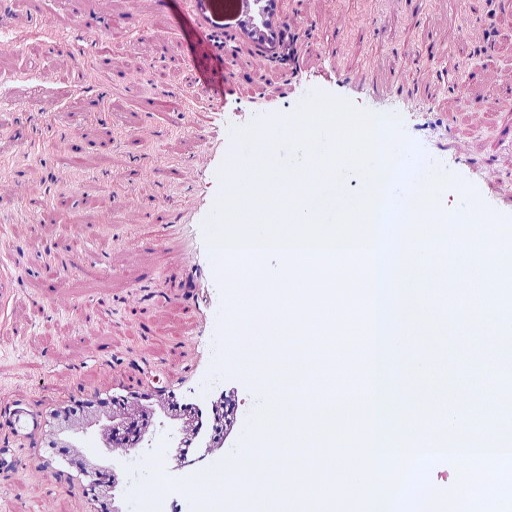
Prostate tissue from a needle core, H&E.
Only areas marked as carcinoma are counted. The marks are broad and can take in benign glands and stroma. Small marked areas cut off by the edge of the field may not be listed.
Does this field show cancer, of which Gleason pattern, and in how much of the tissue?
No carcinoma. Benign prostate.